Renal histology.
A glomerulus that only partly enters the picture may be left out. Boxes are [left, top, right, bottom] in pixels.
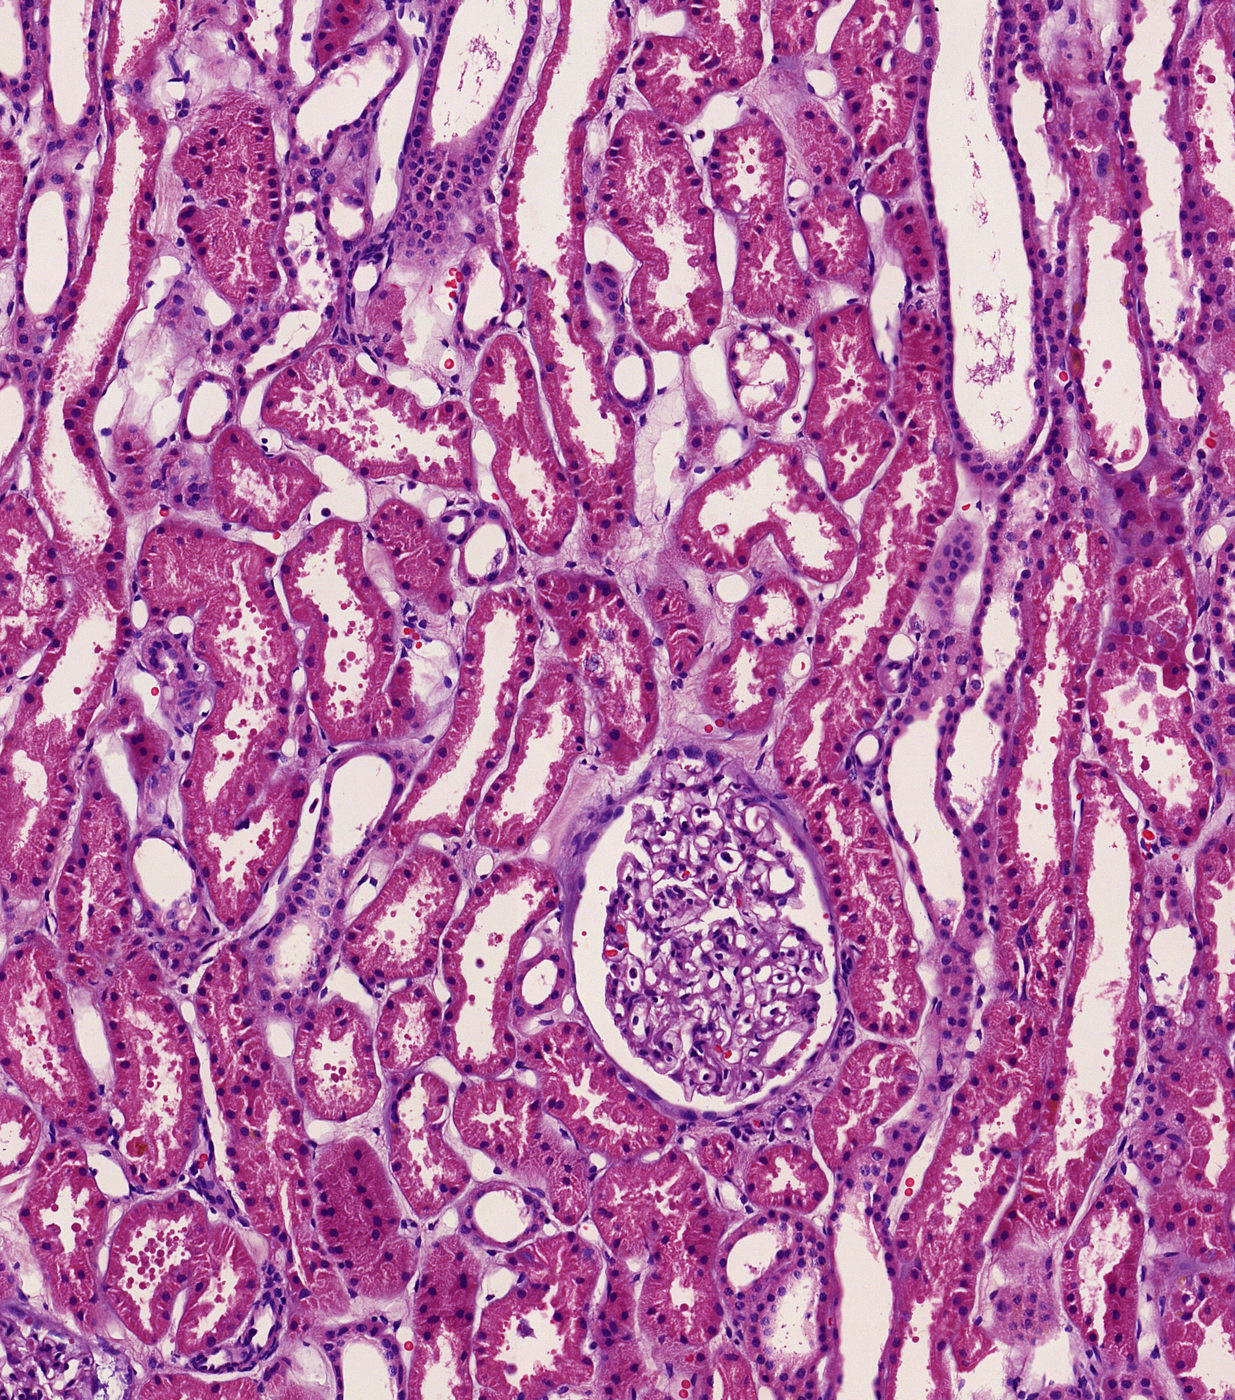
Normal glomerulus: [563, 745, 839, 1130]
One normal glomerulus.